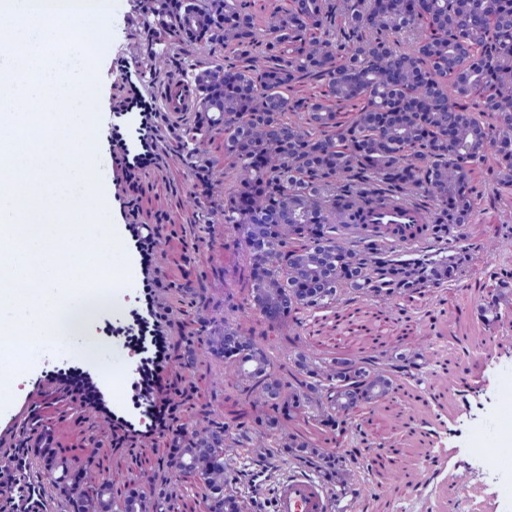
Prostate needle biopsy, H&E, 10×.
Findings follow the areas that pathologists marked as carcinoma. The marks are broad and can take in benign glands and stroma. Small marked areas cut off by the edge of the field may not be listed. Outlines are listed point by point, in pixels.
Adenocarcinoma, Gleason pattern 4 in about 45% of the tissue.
Cribriform pattern: absent.
Pattern 4:
(137, 1) (168, 119) (267, 319) (469, 277) (479, 255) (452, 238) (511, 185) (511, 0); excluding (334, 211) (337, 205) (363, 189) (393, 186) (408, 194) (427, 229) (442, 240) (434, 243) (393, 243) (346, 229) (334, 220)